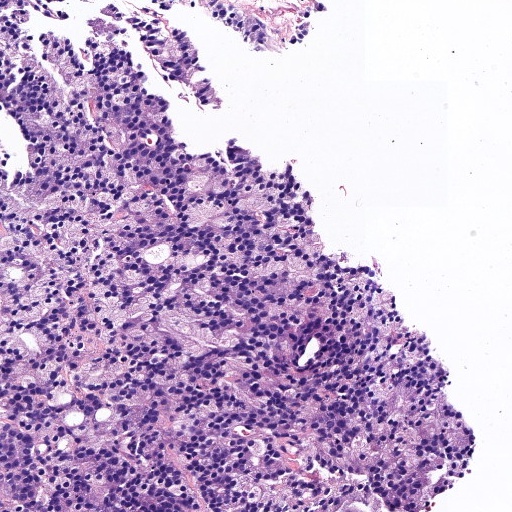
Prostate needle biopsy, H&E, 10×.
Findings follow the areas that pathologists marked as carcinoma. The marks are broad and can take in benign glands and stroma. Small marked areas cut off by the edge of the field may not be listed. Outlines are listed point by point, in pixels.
Diagnosis: adenocarcinoma of the prostate
Gleason pattern 4: about 85% of the tissue
Cribriform glands are present.
Pattern 4:
(43, 93) (32, 173) (0, 181) (0, 511) (355, 511) (365, 486) (410, 505) (452, 481) (464, 415) (380, 275) (319, 254) (271, 173) (187, 151) (121, 64)